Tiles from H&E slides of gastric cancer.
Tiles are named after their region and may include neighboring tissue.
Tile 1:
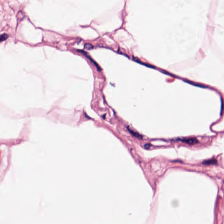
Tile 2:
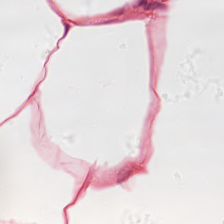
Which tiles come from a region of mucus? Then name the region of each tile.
None of them.
Tile 1: adipose tissue.
Tile 2: adipose tissue.